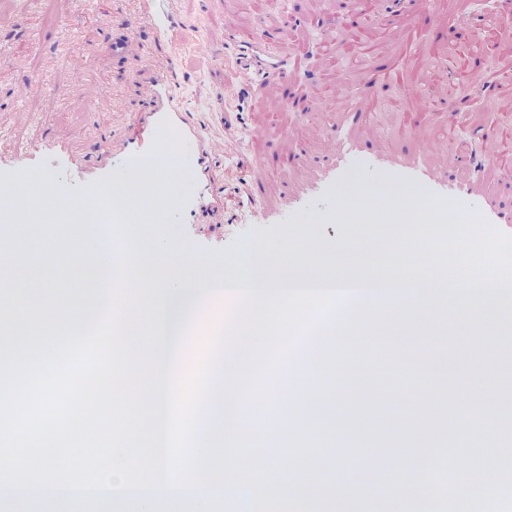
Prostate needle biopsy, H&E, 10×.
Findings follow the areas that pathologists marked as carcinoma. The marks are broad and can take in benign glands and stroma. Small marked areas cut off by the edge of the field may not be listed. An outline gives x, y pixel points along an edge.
Benign prostatic tissue; no carcinoma.